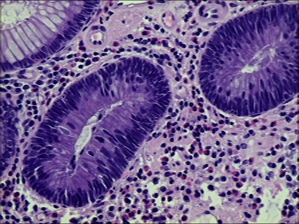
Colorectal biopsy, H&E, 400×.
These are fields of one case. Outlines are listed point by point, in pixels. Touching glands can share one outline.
Glands in the picture above:
0,69 52,53 73,37 99,0 0,0
0,99 0,175 8,163 8,158 14,153 13,136 17,132 14,124 18,121 12,112 13,108
159,66 127,59 75,83 32,139 22,171 30,186 72,206 109,188 168,102
298,4 262,7 216,30 199,73 209,100 244,115 272,108 298,92
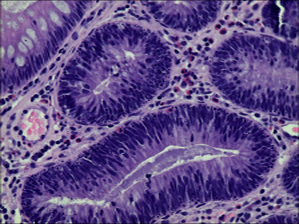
Glands in the picture above:
90,0 0,0 0,92 39,69
275,149 242,117 184,104 113,132 82,162 32,176 22,205 32,223 148,223 186,194 208,200 250,191
150,31 109,24 93,29 78,57 64,68 58,93 63,112 101,124 166,87 170,54
141,0 166,24 191,31 213,20 220,0
206,62 213,82 244,107 298,117 298,47 235,34
268,0 262,9 264,16 263,23 272,27 276,32 293,37 298,31 298,0
298,154 289,161 282,176 284,187 294,195 298,195
Impression: low-grade dysplasia (intraepithelial neoplasia).